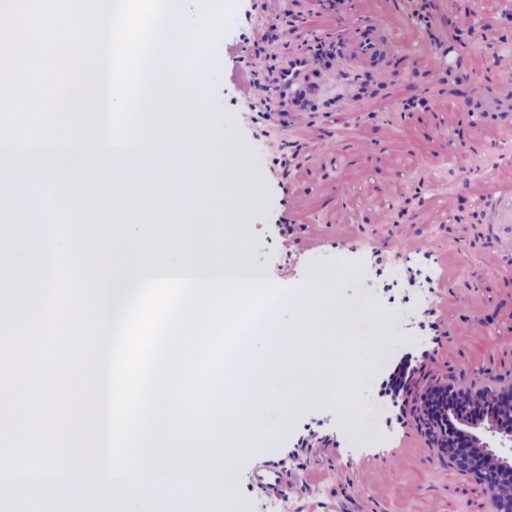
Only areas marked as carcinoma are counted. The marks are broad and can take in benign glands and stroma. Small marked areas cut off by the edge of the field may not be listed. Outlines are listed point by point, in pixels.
Prostate biopsy, hematoxylin and eosin, 10×.
No carcinoma. Benign prostate.